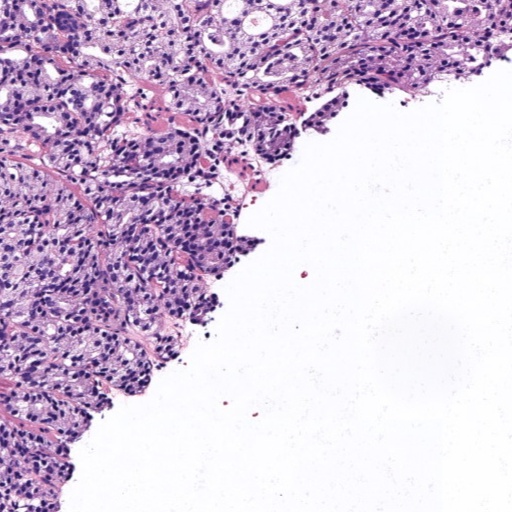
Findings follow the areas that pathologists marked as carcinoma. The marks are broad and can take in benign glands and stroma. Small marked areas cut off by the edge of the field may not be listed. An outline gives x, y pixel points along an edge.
Prostate tissue from a needle core, H&E.
Diagnosis: adenocarcinoma
Gleason pattern 4: nearly all of the tissue
Cribriform pattern: absent.
Pattern 4:
511,0 0,0 0,511 63,501 315,91 494,54